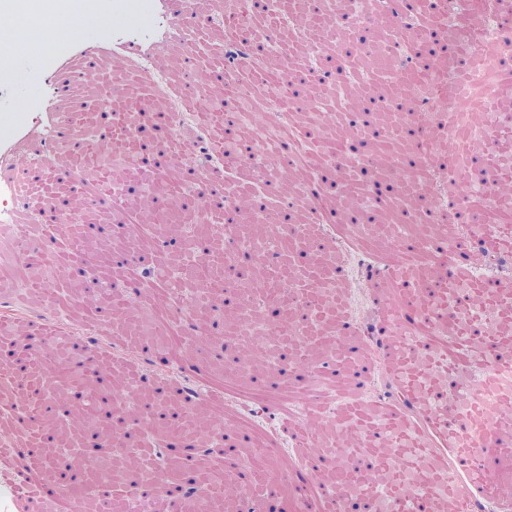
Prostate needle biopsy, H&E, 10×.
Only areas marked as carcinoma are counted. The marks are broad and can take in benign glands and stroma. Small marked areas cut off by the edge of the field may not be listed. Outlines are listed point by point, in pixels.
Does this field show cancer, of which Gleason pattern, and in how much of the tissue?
Benign prostatic tissue; no carcinoma.